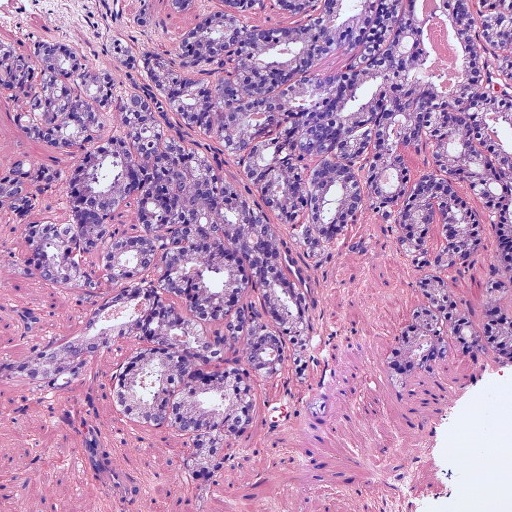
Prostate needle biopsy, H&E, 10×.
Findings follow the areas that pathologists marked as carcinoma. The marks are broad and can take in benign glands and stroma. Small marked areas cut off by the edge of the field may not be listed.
Prostatic adenocarcinoma, Gleason pattern 3 in about 85% of the tissue.